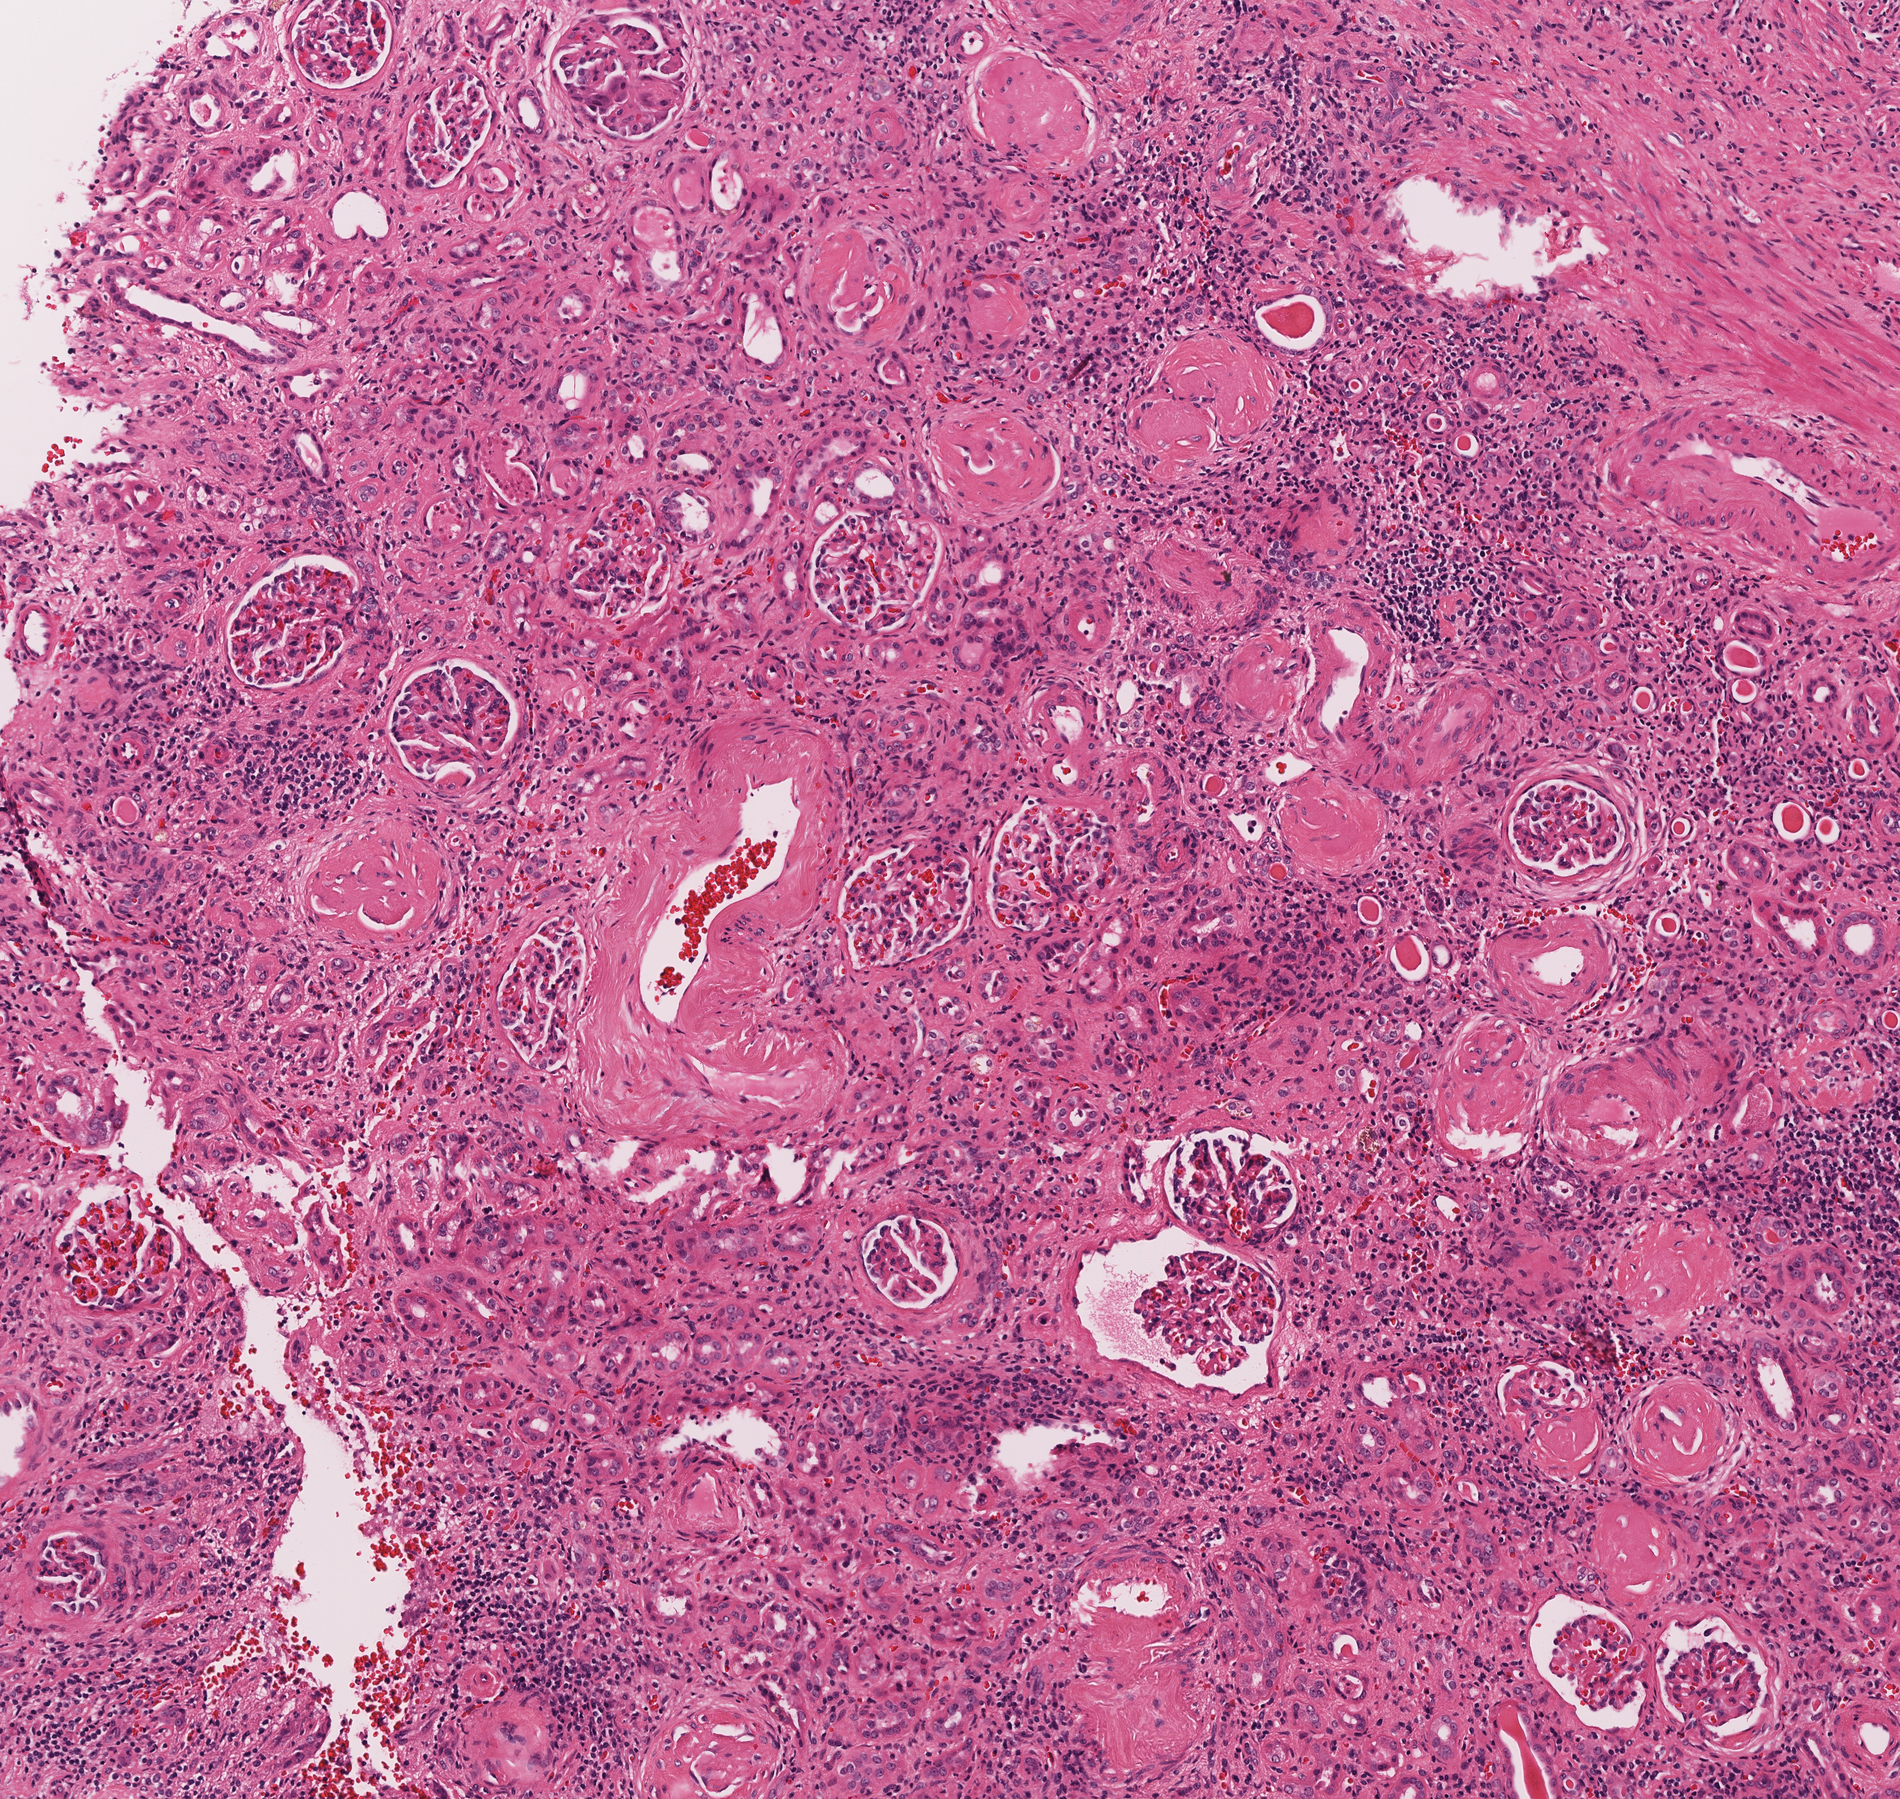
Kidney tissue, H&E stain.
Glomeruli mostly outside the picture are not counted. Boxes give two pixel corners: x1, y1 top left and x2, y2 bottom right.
36 glomeruli: 18 non-sclerosed and 18 sclerotic, so 50% are sclerotic.
Sclerotic:
- x1=303 y1=824 x2=447 y2=947
- x1=458 y1=1699 x2=556 y2=1788
- x1=631 y1=1705 x2=781 y2=1798 (cut by the edge)
- x1=799 y1=213 x2=923 y2=351
- x1=933 y1=401 x2=1070 y2=519
- x1=956 y1=282 x2=1032 y2=349
- x1=961 y1=33 x2=1110 y2=179
- x1=1065 y1=1664 x2=1216 y2=1779
- x1=1130 y1=330 x2=1282 y2=467
- x1=1224 y1=632 x2=1302 y2=727
- x1=1273 y1=770 x2=1388 y2=879
- x1=1397 y1=681 x2=1505 y2=786
- x1=1423 y1=1007 x2=1537 y2=1163
- x1=1498 y1=1350 x2=1616 y2=1487
- x1=1547 y1=1054 x2=1691 y2=1165
- x1=1584 y1=1502 x2=1684 y2=1613
- x1=1618 y1=1220 x2=1738 y2=1315
- x1=1631 y1=1374 x2=1741 y2=1486
Non-sclerosed:
- x1=26 y1=1526 x2=120 y2=1622
- x1=33 y1=1173 x2=189 y2=1329
- x1=211 y1=548 x2=373 y2=697
- x1=284 y1=0 x2=409 y2=98 (cut by the edge)
- x1=381 y1=656 x2=532 y2=808
- x1=400 y1=70 x2=501 y2=193
- x1=481 y1=907 x2=600 y2=1085
- x1=543 y1=7 x2=698 y2=146
- x1=562 y1=493 x2=681 y2=628
- x1=807 y1=505 x2=946 y2=639
- x1=833 y1=836 x2=977 y2=976
- x1=844 y1=1206 x2=974 y2=1319
- x1=991 y1=790 x2=1119 y2=932
- x1=1062 y1=1222 x2=1293 y2=1406
- x1=1160 y1=1121 x2=1309 y2=1245
- x1=1496 y1=769 x2=1647 y2=898
- x1=1522 y1=1583 x2=1653 y2=1745
- x1=1654 y1=1601 x2=1776 y2=1761